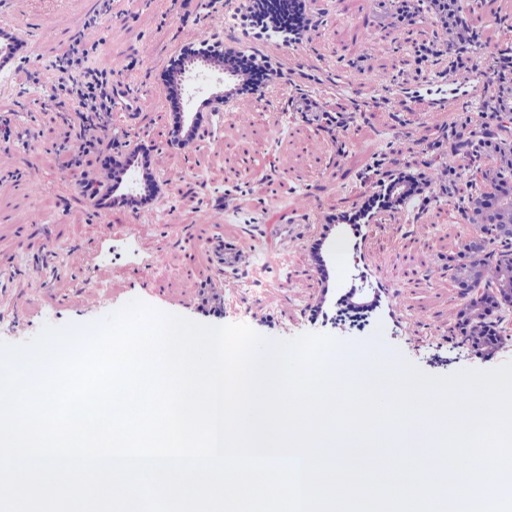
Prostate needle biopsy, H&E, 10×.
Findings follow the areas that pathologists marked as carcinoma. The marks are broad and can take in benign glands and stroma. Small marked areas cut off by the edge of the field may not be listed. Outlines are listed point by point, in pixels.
Prostatic adenocarcinoma, Gleason pattern 4 in about 10% of the tissue.
Pattern 4:
403,0 393,9 397,25 409,26 420,16 429,16 443,34 476,47 493,66 475,86 476,122 451,140 451,147 476,147 486,154 474,176 482,196 466,200 460,214 463,225 480,241 471,247 433,244 426,250 430,259 444,262 444,284 462,294 434,345 435,352 460,363 483,362 507,348 511,338 506,326 511,316 511,141 504,135 511,48 498,47 476,31 457,0